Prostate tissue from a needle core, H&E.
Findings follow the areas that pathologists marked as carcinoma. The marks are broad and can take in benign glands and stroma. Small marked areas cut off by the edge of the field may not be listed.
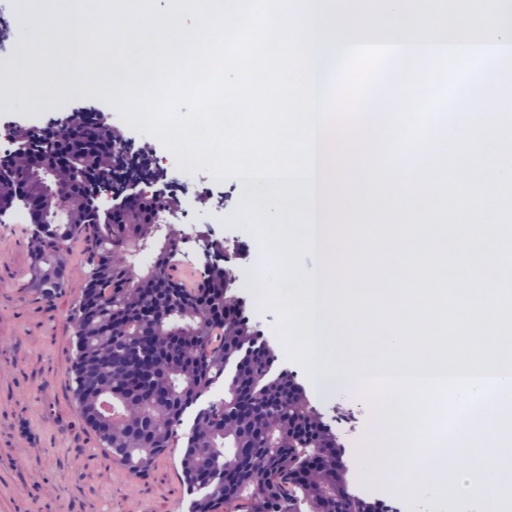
Prostatic adenocarcinoma, Gleason pattern 4 in about 70% of the tissue.
There is a cribriform component.